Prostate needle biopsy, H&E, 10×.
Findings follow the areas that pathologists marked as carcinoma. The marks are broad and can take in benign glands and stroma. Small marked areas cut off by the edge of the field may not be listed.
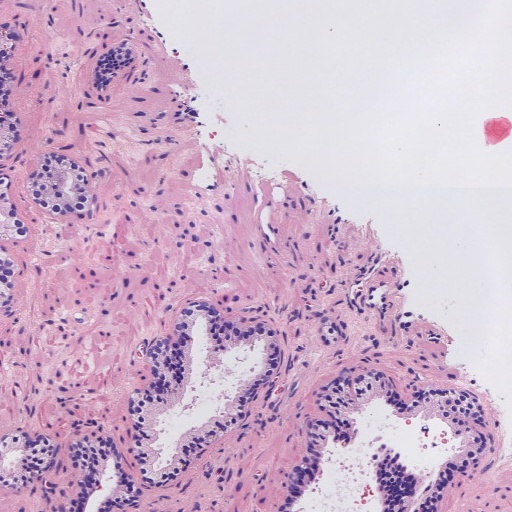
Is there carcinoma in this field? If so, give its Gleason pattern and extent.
Benign prostatic tissue; no carcinoma.